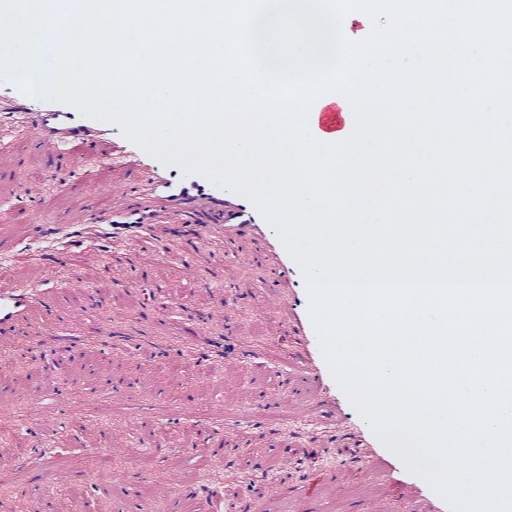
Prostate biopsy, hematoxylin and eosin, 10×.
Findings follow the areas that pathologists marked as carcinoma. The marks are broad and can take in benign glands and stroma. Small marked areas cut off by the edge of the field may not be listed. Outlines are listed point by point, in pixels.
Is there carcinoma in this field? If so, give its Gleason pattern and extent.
Benign prostatic tissue; no carcinoma.